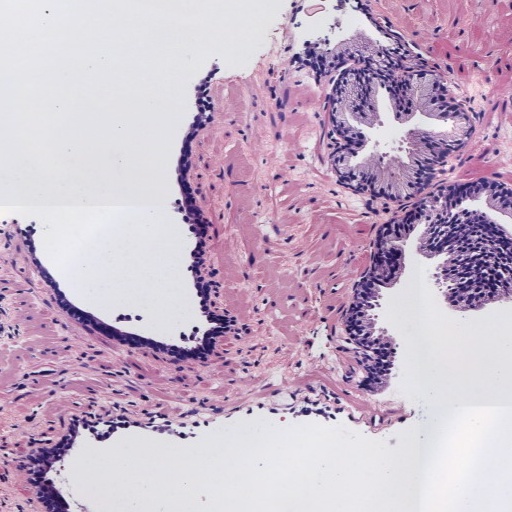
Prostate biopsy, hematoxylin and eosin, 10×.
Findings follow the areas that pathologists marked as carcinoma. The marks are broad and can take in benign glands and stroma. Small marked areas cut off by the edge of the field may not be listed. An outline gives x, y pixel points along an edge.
Benign prostatic tissue; no carcinoma.